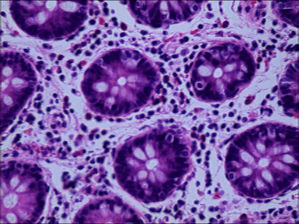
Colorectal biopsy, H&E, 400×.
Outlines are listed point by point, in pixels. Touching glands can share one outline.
Findings: benign colorectal glands without dysplasia.
Crypts:
14,52 0,54 0,133 36,88 33,69
10,161 8,167 0,171 0,223 34,223 43,209 48,186 35,164
10,7 22,30 43,39 74,30 86,17 86,0 13,0
128,205 115,197 100,200 94,204 86,204 77,212 73,223 142,223
134,50 110,49 84,73 83,92 97,112 121,115 149,98 157,76 146,59
176,125 158,125 122,146 114,163 122,187 136,199 162,200 187,170 187,148 178,141 180,131
130,0 134,13 150,26 192,15 200,10 201,0
243,47 225,42 200,51 191,77 194,91 204,101 230,98 242,83 250,81 254,75 254,59
298,128 267,123 241,133 226,154 226,177 232,185 248,196 269,197 298,178
272,0 272,8 284,21 298,27 298,0
295,61 280,80 283,95 279,103 287,115 298,116 298,61